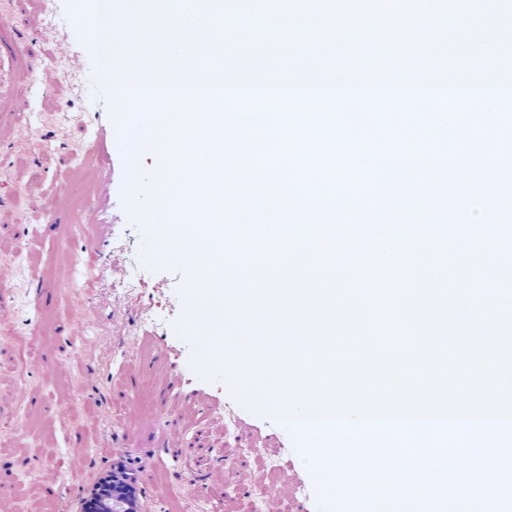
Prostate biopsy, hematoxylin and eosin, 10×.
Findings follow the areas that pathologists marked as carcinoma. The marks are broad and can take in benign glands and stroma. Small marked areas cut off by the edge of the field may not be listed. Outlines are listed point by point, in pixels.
Benign prostatic tissue; no carcinoma.